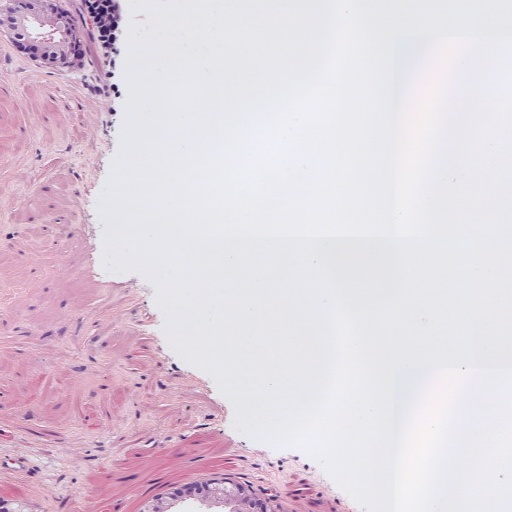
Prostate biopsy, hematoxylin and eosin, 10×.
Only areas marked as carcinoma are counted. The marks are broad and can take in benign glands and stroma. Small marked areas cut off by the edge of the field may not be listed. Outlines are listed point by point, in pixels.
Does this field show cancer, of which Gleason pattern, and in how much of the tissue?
Yes: adenocarcinoma of the prostate, Gleason patterns 4 and 3.
Pattern 4 in about 5% and pattern 3 in about 5% of the tissue.
Cribriform pattern: absent.
Pattern 4:
295,510 292,510 252,475 241,470 230,469 193,474 176,481 168,481 156,490 147,493 131,511 180,511 180,506 184,504 197,504 198,511
Pattern 3:
0,0 0,27 16,48 64,74 85,66 79,19 56,0